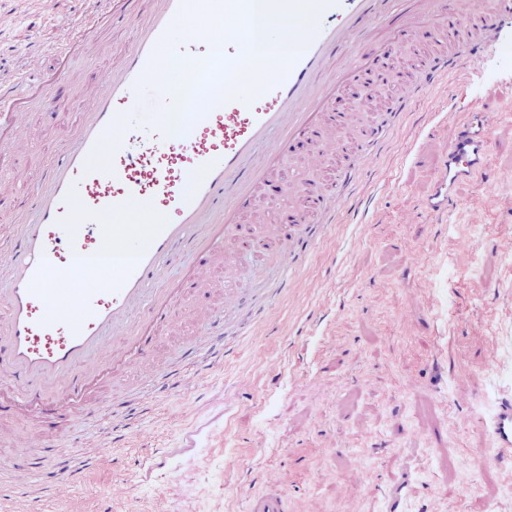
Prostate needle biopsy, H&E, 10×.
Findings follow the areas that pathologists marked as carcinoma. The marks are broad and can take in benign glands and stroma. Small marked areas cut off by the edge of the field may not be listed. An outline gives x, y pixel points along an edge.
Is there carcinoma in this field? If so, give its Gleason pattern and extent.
No carcinoma. Benign prostate.